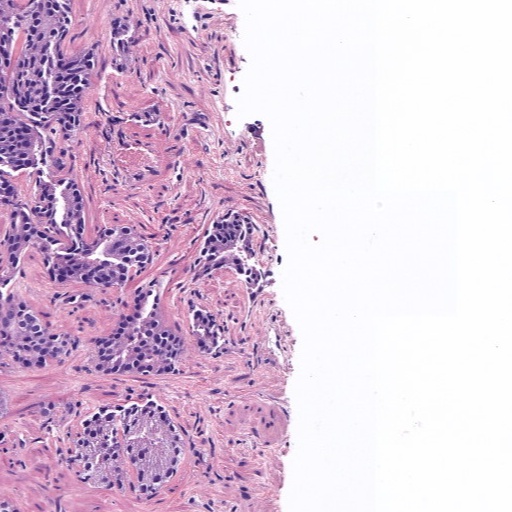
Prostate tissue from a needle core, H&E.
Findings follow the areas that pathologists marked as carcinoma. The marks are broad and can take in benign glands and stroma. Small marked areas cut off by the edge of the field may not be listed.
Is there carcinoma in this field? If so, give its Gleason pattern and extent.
Yes: adenocarcinoma, Gleason pattern 4.
Pattern 4 in about 60% of the tissue.